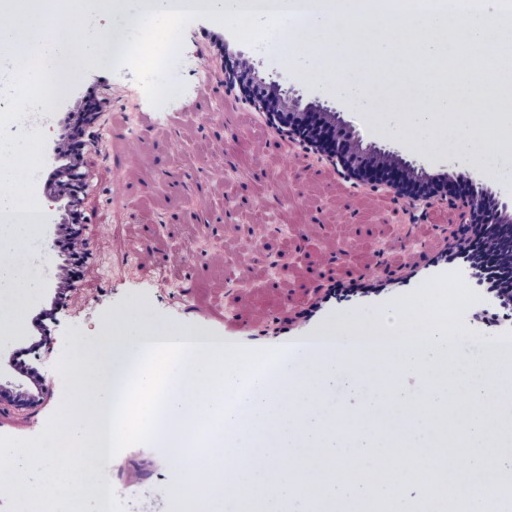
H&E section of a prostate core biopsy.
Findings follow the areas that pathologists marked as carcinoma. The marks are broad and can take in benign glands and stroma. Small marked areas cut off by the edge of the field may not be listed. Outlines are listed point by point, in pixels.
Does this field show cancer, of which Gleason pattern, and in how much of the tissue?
No carcinoma. Benign prostate.